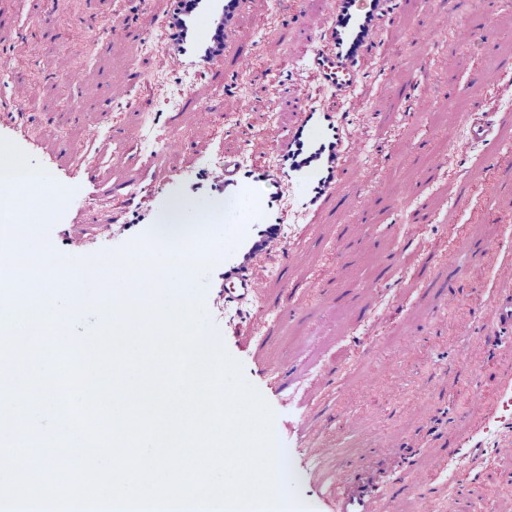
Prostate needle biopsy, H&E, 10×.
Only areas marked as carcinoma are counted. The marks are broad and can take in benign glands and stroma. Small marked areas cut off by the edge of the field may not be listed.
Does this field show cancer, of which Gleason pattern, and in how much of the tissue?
Benign prostatic tissue; no carcinoma.